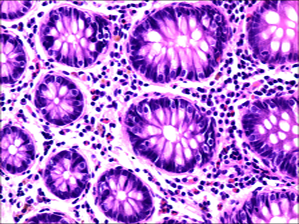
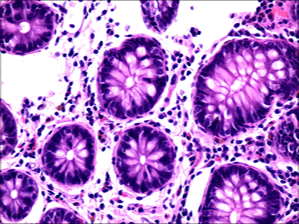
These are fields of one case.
Colorectal mucosa, biopsy, H&E.
Findings: bland colorectal crypts without dysplasia.